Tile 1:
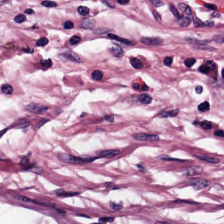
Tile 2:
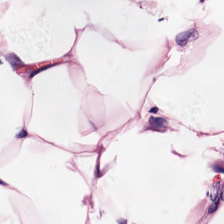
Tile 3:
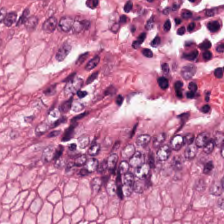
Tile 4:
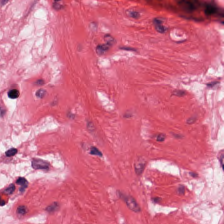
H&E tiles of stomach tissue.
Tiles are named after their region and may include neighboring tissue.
Tile 1: stroma.
Tile 2: adipose tissue.
Tile 3: normal gastric mucosa.
Tile 4: smooth muscle.